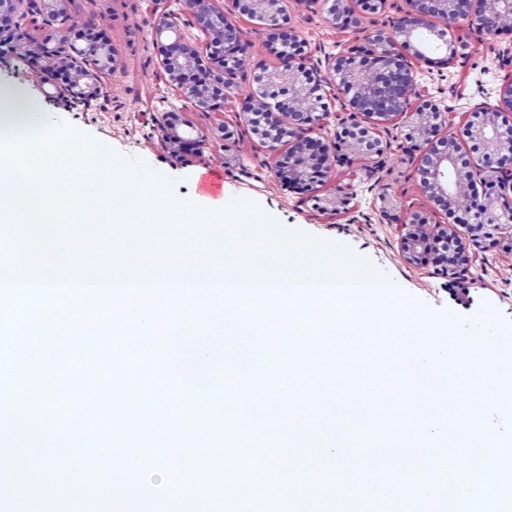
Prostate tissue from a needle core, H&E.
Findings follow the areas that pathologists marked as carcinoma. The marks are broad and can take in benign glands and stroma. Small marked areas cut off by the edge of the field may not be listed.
Diagnosis: adenocarcinoma of the prostate
Gleason pattern 3: about 60% of the tissue
Gleason pattern 4: about 25% of the tissue